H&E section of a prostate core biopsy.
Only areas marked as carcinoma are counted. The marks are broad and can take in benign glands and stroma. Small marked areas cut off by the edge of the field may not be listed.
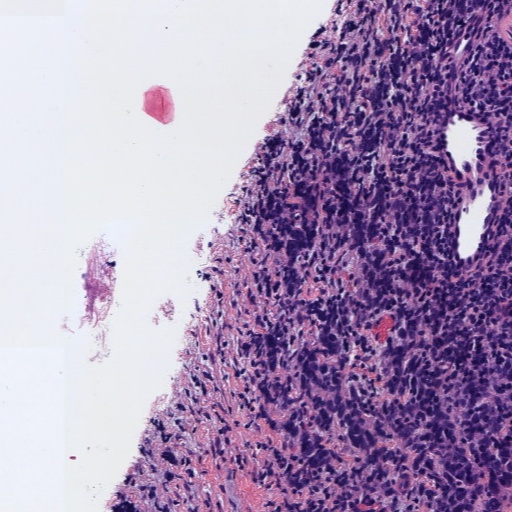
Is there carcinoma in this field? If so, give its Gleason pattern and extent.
Yes: prostatic adenocarcinoma, Gleason pattern 5.
Pattern 5 in about 60% of the tissue.